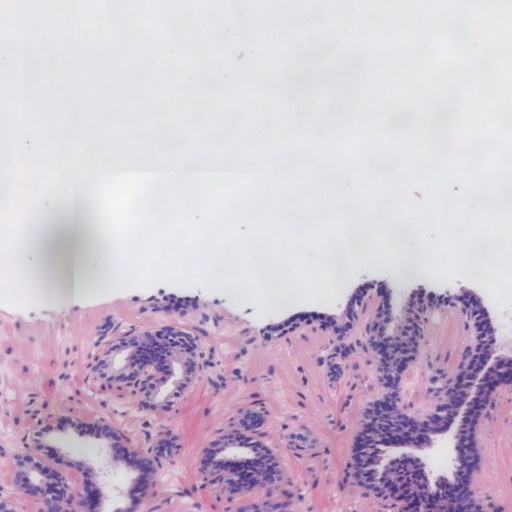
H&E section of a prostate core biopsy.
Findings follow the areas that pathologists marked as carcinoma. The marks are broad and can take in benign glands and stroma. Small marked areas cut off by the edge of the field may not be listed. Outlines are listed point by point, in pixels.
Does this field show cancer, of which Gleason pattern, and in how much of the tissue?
Benign prostatic tissue; no carcinoma.